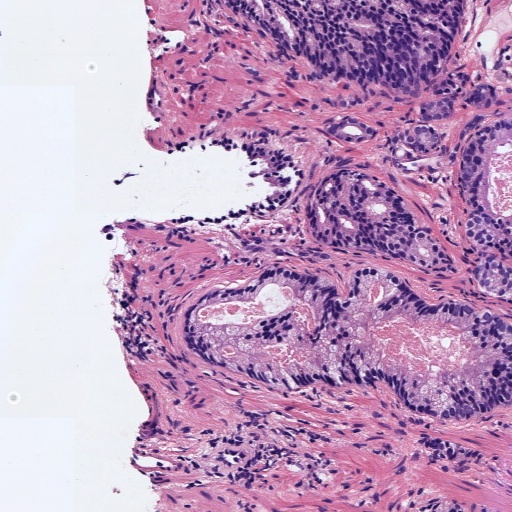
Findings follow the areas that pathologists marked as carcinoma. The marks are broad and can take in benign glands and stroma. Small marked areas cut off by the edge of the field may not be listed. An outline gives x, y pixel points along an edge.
Prostate tissue from a needle core, H&E.
Diagnosis: adenocarcinoma of the prostate
Gleason pattern 4: about 15% of the tissue
Cribriform pattern: absent.
Pattern 4:
(224, 0) (331, 87) (406, 101) (455, 76) (473, 21) (473, 0)
(317, 177) (302, 197) (301, 221) (308, 237) (320, 245) (363, 258) (398, 262) (407, 255) (418, 227) (391, 181) (369, 170) (357, 169) (333, 170)